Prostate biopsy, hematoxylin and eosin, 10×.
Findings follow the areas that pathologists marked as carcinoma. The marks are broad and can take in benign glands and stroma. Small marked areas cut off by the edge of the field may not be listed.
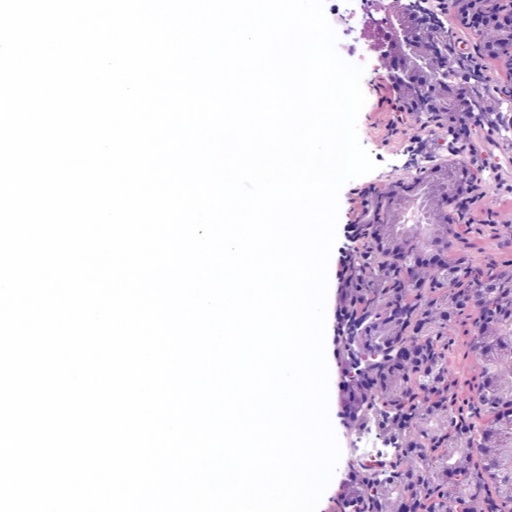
Adenocarcinoma of the prostate, Gleason pattern 4 in nearly all of the tissue.
Cribriform pattern: absent.